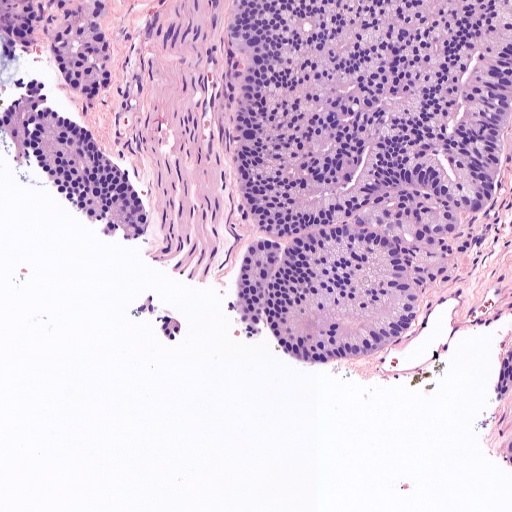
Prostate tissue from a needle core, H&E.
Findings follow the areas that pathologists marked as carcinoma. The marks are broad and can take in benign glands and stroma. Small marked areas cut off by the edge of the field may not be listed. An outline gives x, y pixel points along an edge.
Prostatic adenocarcinoma, Gleason pattern 4 in about 60% of the tissue.
There is a cribriform component.
Pattern 4:
(0, 0) (2, 46) (22, 51) (40, 39) (47, 14) (42, 0)
(225, 0) (226, 154) (250, 239) (231, 313) (312, 368) (384, 355) (493, 203) (511, 147) (511, 0)